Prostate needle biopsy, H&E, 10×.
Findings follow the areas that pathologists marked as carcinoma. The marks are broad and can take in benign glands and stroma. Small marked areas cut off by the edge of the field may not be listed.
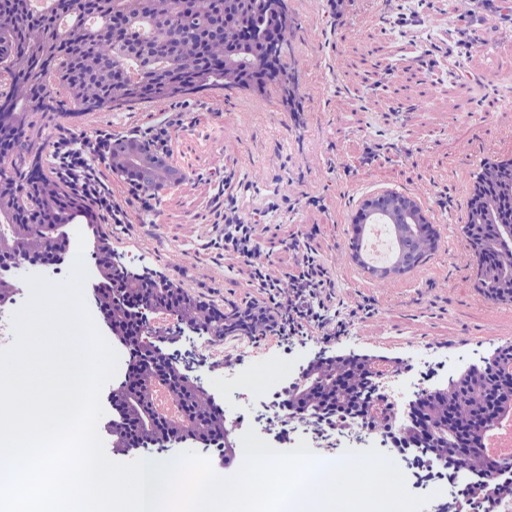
Adenocarcinoma of the prostate, Gleason pattern 4 in about 60% of the tissue.
Cribriform glands are present.